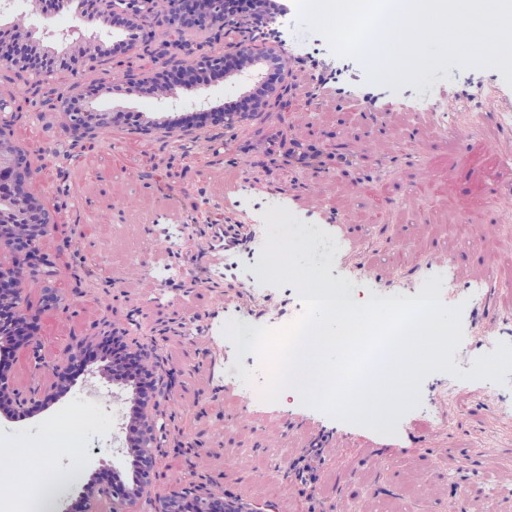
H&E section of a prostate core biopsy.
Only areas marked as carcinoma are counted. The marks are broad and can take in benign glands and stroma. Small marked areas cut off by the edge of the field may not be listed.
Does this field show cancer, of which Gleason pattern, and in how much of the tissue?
No carcinoma. Benign prostate.